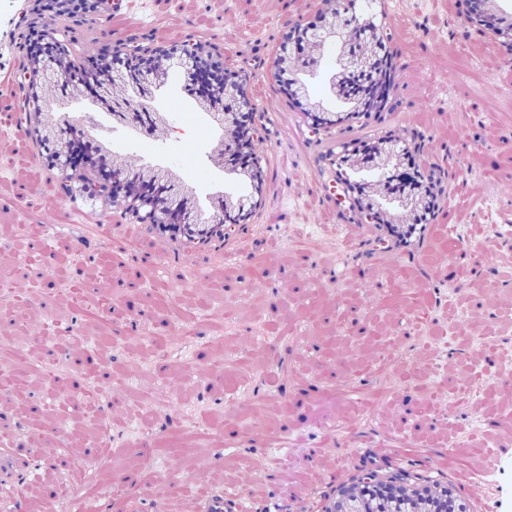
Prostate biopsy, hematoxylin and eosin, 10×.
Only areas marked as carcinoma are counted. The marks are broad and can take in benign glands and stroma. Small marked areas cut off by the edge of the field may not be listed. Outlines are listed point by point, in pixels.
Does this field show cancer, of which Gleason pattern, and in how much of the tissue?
No carcinoma. Benign prostate.